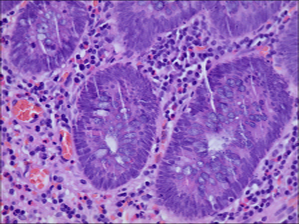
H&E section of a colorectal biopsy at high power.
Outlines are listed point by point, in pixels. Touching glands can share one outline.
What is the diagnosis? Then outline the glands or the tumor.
Low-grade dysplasia (intraepithelial neoplasia).
Glands:
78,0 30,2 14,26 11,37 13,64 32,73 59,67 72,52 87,17 84,5
124,64 91,75 78,101 76,152 97,188 115,188 137,176 155,131 151,85
117,21 126,33 127,47 145,50 156,32 176,27 201,9 208,11 216,25 242,35 260,27 289,0 120,0
271,62 218,64 196,89 162,160 159,204 212,214 245,187 290,117 287,85
295,12 279,49 285,66 293,76 294,83 298,85 298,12